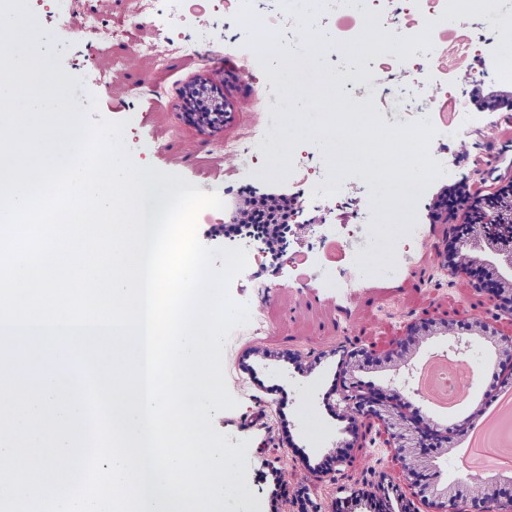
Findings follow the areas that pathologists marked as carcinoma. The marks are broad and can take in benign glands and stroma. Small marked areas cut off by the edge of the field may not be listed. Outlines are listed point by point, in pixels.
Prostate needle biopsy, H&E, 10×.
Benign prostatic tissue; no carcinoma.